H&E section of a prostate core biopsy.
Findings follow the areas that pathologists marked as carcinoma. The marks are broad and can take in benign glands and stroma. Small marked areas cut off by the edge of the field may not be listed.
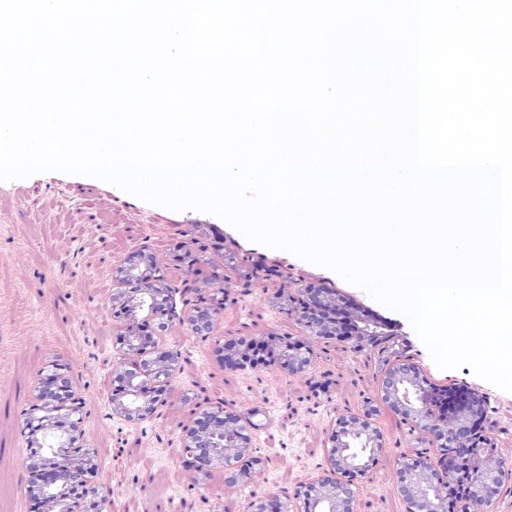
Diagnosis: prostatic adenocarcinoma
Gleason pattern 4: about 25% of the tissue
Gleason pattern 3: under 5% of the tissue
Cribriform pattern: absent.